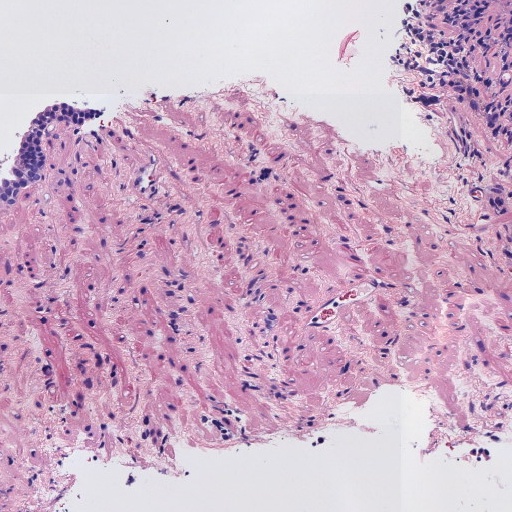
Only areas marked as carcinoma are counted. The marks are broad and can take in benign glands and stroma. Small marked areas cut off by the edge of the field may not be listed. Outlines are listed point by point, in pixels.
Prostate tissue from a needle core, H&E.
No carcinoma. Benign prostate.